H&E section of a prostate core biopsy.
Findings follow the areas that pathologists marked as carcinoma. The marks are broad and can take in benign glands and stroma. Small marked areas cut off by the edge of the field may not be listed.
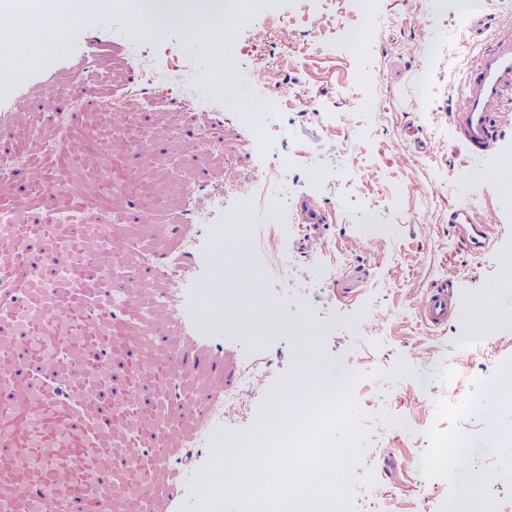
No carcinoma. Benign prostate.